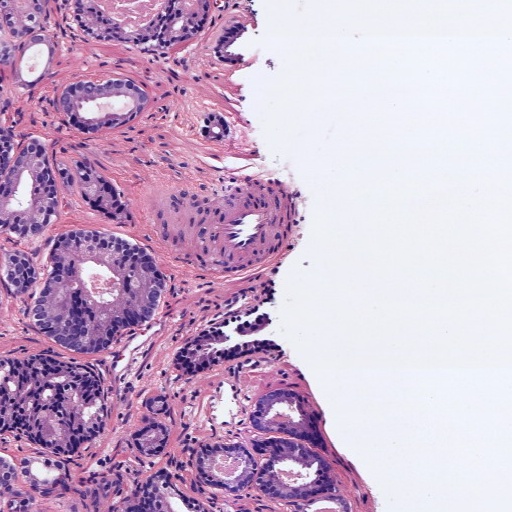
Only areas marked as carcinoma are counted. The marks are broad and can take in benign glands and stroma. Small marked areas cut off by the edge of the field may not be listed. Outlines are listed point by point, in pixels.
Prostate biopsy, hematoxylin and eosin, 10×.
Diagnosis: adenocarcinoma
Gleason pattern 4: about 15% of the tissue
No cribriform glands.
Pattern 4:
(0, 348) (0, 448) (64, 458) (104, 431) (105, 390) (90, 366) (57, 352)
(1, 40) (14, 45) (42, 36) (54, 1) (74, 50) (108, 64) (147, 64) (197, 47) (214, 24) (219, 0) (0, 0)